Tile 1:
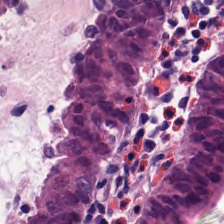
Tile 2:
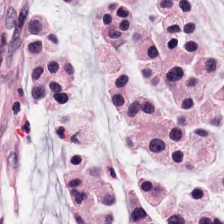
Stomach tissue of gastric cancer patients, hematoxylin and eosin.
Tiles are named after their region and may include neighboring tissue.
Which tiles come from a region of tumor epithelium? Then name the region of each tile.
Tile 1.
Tile 1: tumor epithelium.
Tile 2: normal gastric mucosa.